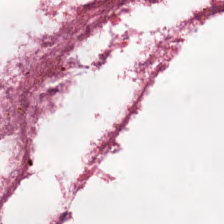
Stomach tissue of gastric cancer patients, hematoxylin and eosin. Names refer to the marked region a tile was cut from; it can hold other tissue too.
Tissue type: mucin.
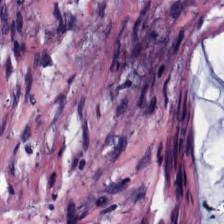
Tissue type: stroma.
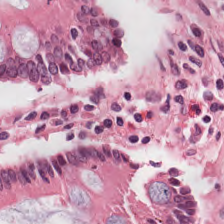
Tissue type: normal gastric mucosa.
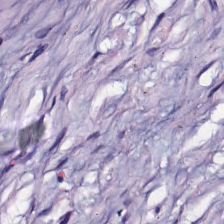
Tissue type: mucin.
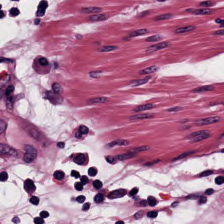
Tissue type: smooth muscle.
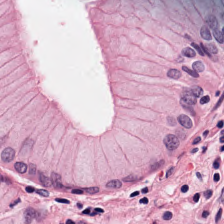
Tissue type: normal gastric mucosa.
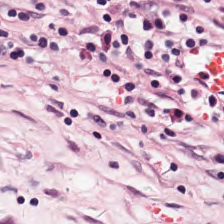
Tissue type: stroma.
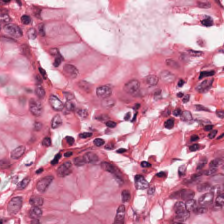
Tissue type: normal gastric mucosa.